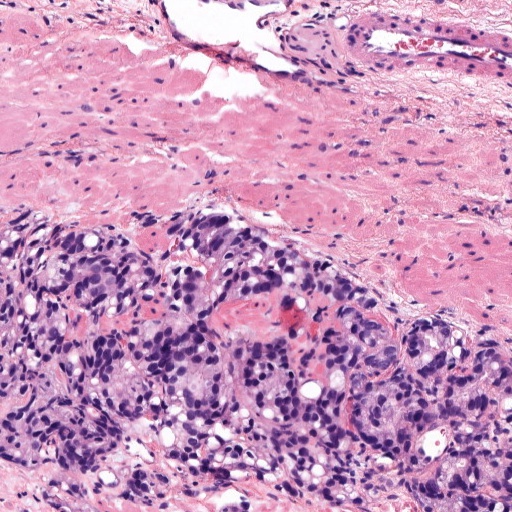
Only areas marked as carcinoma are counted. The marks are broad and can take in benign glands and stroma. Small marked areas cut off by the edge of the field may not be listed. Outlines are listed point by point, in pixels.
Prostate biopsy, hematoxylin and eosin, 10×.
Adenocarcinoma, Gleason pattern 4 in about 40% of the tissue.
Cribriform pattern: absent.
Pattern 4:
0,222 0,405 14,408 0,453 35,458 58,435 91,473 124,429 154,417 154,449 205,484 370,511 511,511 511,362 474,352 455,324 391,324 362,281 349,298 335,269 228,211 182,234 204,268 151,260 103,220 34,207; excluding 341,301 332,306 332,315 339,322 322,324 316,338 301,346 284,335 261,343 234,341 217,333 211,325 213,312 230,298 252,296 277,287 296,287 303,292